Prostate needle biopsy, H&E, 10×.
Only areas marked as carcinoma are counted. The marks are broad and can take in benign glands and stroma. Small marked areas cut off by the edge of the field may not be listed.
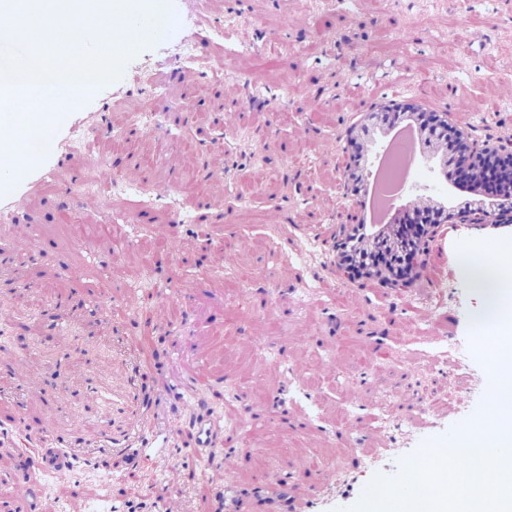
Benign prostatic tissue; no carcinoma.